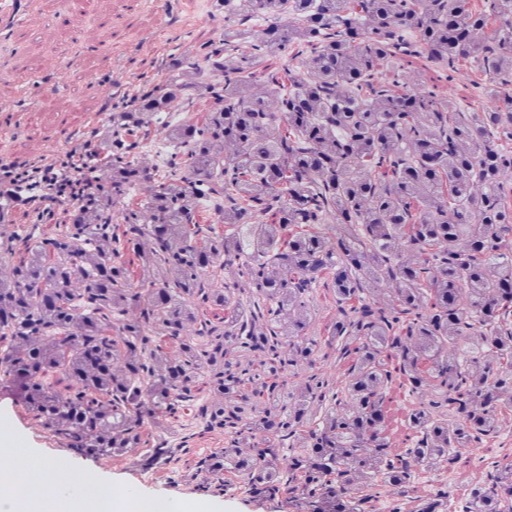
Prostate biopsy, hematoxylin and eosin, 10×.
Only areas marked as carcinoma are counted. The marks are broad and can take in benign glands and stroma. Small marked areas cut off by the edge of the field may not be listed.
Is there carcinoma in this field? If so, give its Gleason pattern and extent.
Yes: adenocarcinoma of the prostate, Gleason pattern 5.
Pattern 5 in nearly all of the tissue.